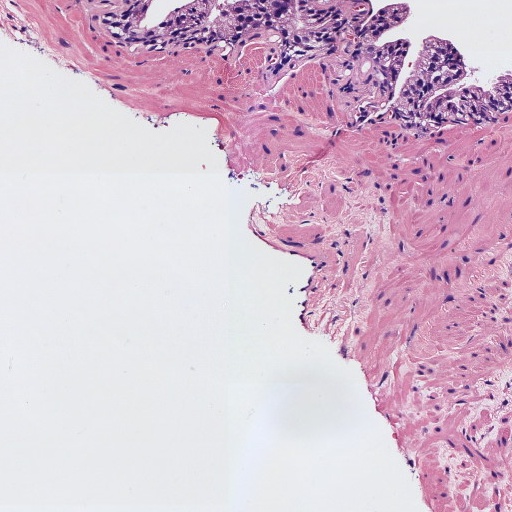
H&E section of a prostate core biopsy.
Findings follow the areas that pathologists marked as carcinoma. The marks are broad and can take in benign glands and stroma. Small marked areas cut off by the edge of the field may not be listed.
No carcinoma. Benign prostate.